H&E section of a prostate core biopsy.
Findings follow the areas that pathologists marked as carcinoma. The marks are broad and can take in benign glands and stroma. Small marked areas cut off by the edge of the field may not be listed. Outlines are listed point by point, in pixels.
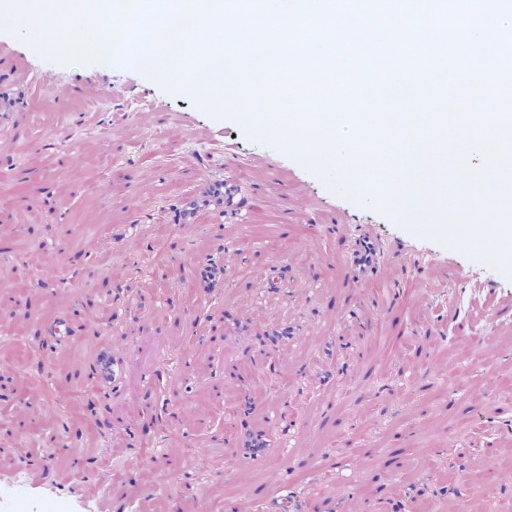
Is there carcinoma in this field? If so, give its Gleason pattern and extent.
No carcinoma. Benign prostate.